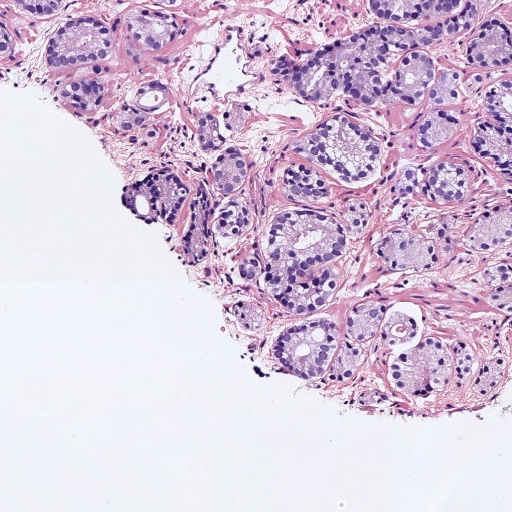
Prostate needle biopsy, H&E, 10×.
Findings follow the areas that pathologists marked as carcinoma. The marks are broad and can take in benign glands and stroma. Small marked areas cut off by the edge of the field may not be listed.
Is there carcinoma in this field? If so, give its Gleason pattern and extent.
Yes: adenocarcinoma of the prostate, Gleason pattern 3.
Pattern 3 in about 10% of the tissue.